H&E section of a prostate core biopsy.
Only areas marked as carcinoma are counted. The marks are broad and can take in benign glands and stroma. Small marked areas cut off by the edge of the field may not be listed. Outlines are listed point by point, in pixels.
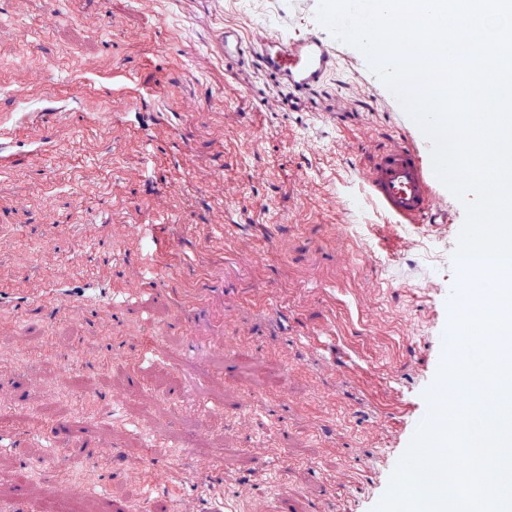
No carcinoma. Benign prostate.